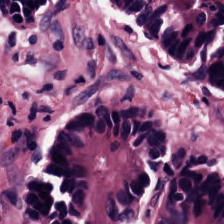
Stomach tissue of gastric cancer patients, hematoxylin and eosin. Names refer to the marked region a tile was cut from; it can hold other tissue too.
Tissue class: tumor epithelium.
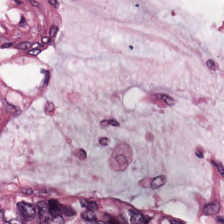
Tissue class: mucus.
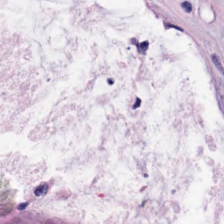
Tissue class: mucus.
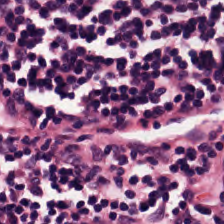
Tissue class: lymphocyte aggregate.
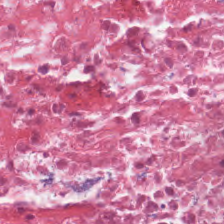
Tissue class: debris.
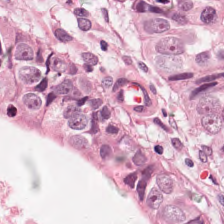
Tissue class: tumor epithelium.